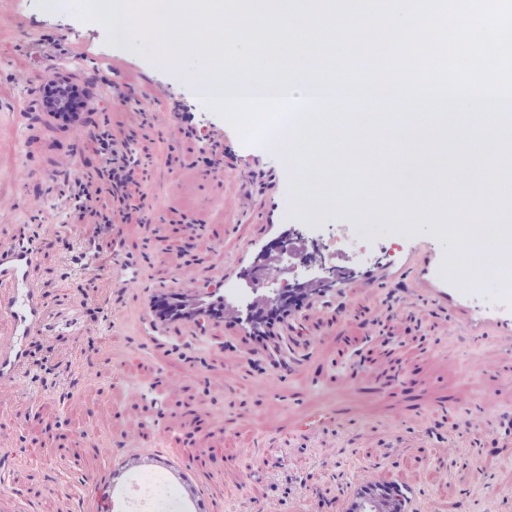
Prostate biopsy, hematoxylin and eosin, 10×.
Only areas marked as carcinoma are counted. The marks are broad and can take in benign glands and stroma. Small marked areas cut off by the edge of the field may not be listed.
Adenocarcinoma of the prostate, Gleason pattern 3 in under 5% of the tissue.